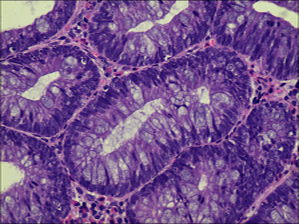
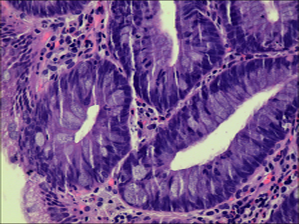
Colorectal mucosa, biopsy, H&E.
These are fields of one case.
The findings are those of low-grade dysplasia (intraepithelial neoplasia).